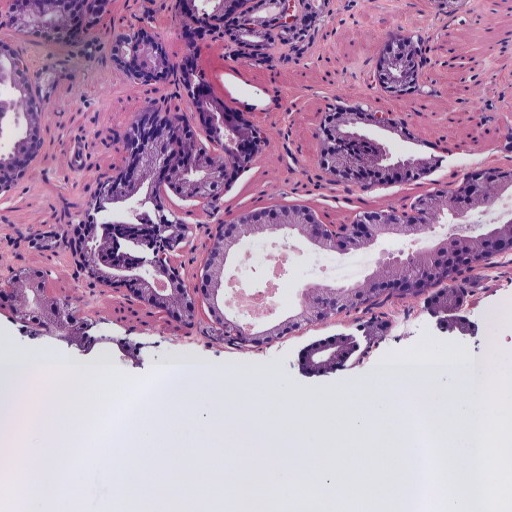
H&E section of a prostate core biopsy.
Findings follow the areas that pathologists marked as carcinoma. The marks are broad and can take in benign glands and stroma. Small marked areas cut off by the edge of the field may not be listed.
Adenocarcinoma, Gleason pattern 3 in about 65% of the tissue.